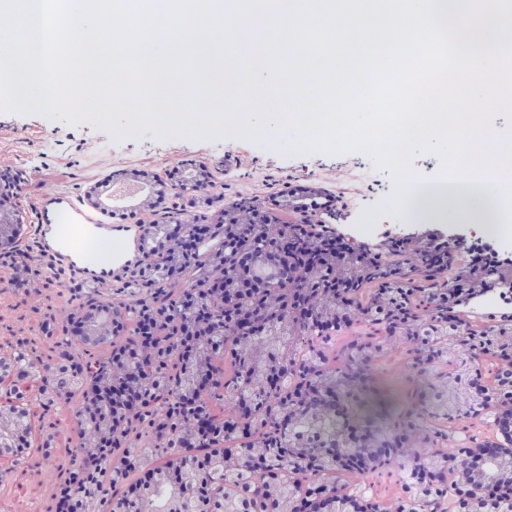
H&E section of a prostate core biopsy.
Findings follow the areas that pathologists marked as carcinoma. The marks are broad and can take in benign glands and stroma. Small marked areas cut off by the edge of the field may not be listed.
Diagnosis: adenocarcinoma of the prostate
Gleason pattern 4: about 90% of the tissue